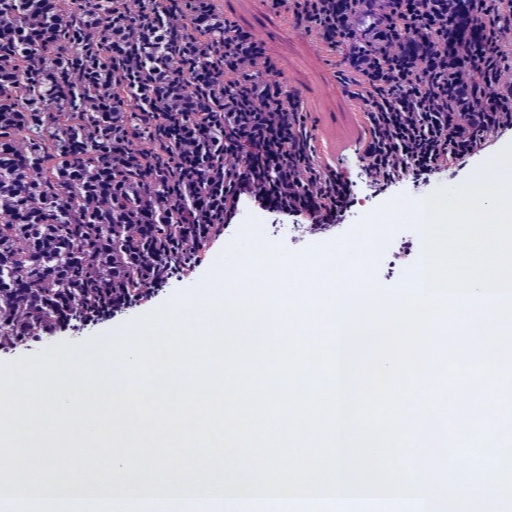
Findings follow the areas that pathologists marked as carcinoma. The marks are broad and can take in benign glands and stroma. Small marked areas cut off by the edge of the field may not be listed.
H&E section of a prostate core biopsy.
Adenocarcinoma of the prostate, Gleason pattern 5 in about 90% of the tissue.